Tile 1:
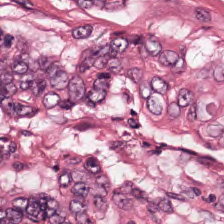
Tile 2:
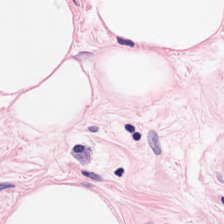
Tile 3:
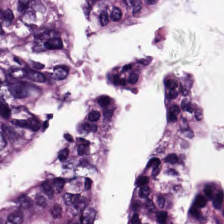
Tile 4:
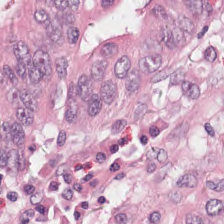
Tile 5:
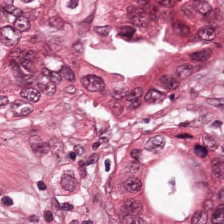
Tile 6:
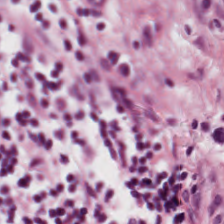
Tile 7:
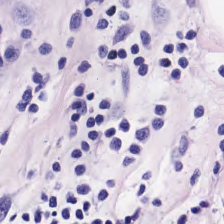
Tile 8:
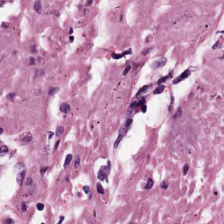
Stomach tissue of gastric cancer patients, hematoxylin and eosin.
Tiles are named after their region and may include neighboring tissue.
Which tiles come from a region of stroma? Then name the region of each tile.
None of them.
Tile 1: tumor epithelium.
Tile 2: adipose tissue.
Tile 3: tumor epithelium.
Tile 4: tumor epithelium.
Tile 5: tumor epithelium.
Tile 6: lymphocyte aggregate.
Tile 7: lymphocyte aggregate.
Tile 8: debris.